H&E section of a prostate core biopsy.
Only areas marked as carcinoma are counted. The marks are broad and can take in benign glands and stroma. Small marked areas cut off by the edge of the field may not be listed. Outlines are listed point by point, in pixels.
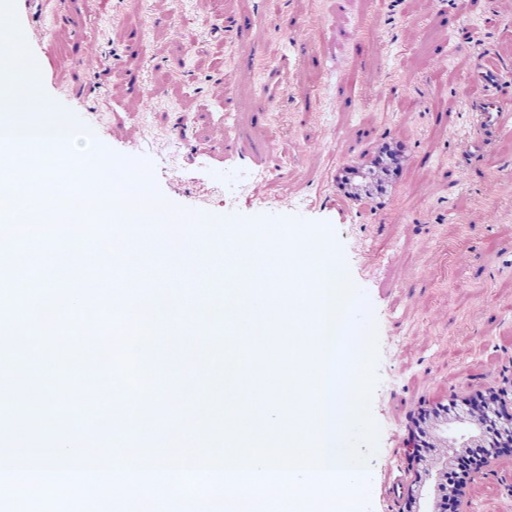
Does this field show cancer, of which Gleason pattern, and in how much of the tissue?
No carcinoma. Benign prostate.